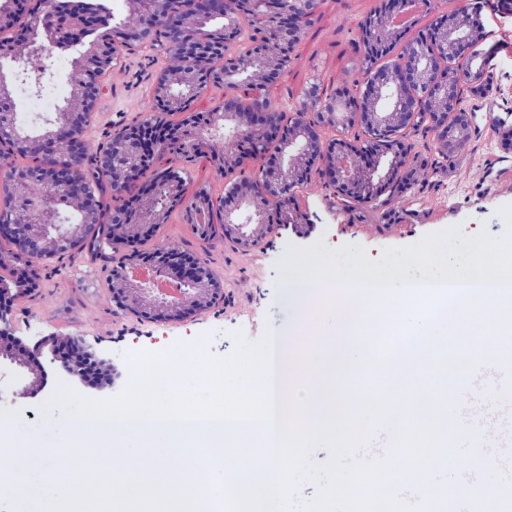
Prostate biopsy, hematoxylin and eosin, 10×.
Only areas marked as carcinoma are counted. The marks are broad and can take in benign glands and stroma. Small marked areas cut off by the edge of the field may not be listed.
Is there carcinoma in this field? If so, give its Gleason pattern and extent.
Yes: adenocarcinoma of the prostate, Gleason pattern 3.
Pattern 3 in about 85% of the tissue.